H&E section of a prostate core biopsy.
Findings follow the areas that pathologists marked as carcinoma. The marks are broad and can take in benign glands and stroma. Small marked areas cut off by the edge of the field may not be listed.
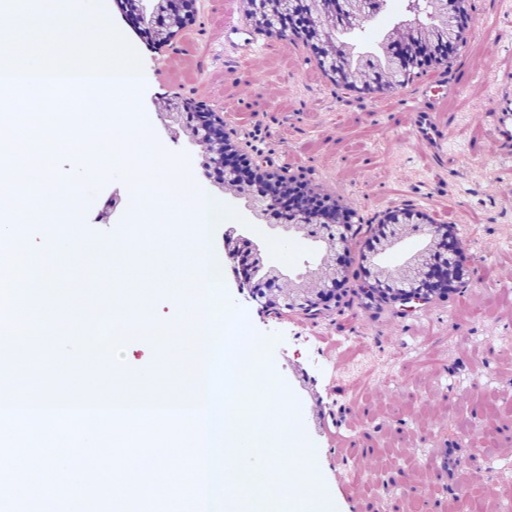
Benign prostatic tissue; no carcinoma.